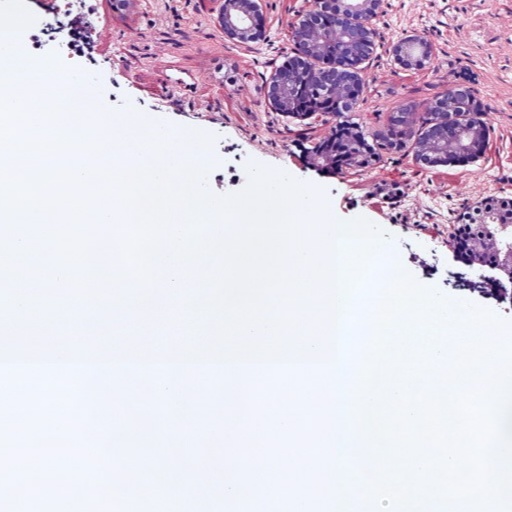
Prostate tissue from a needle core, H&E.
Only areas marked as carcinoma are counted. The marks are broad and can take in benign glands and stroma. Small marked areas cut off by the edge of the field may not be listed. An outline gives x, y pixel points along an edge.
Diagnosis: adenocarcinoma of the prostate
Gleason pattern 3: about 5% of the tissue
Pattern 3:
(175, 0) (200, 13) (226, 40) (248, 49) (274, 39) (284, 21) (304, 11) (322, 19) (370, 18) (383, 0)